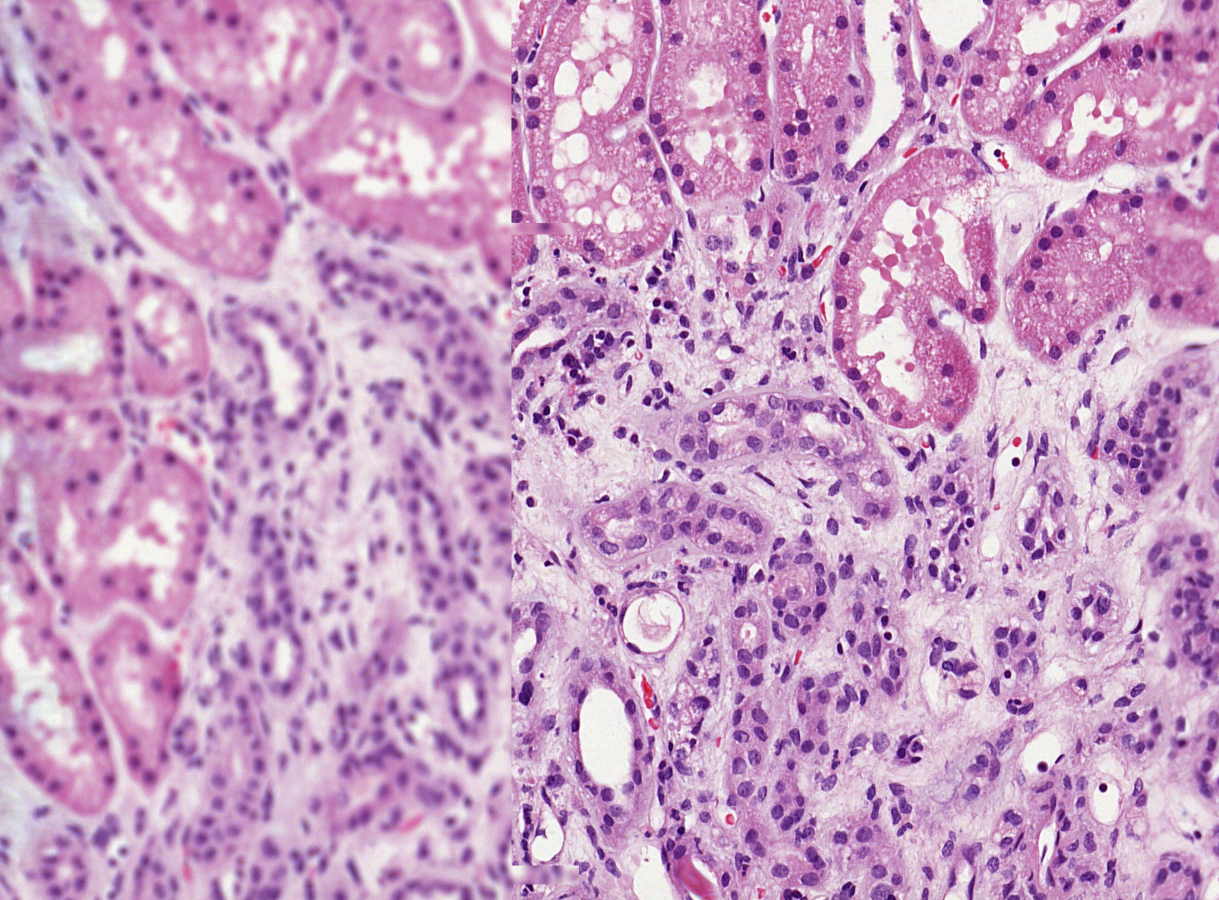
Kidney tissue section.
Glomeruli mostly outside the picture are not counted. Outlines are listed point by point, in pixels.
No glomeruli in this field.